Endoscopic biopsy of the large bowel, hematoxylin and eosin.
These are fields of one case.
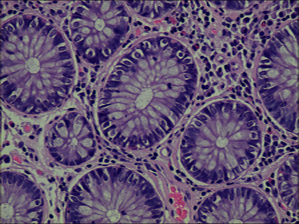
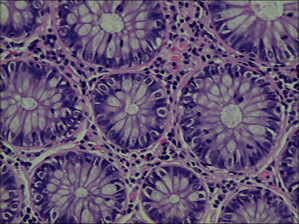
Findings: benign colorectal glands without dysplasia.